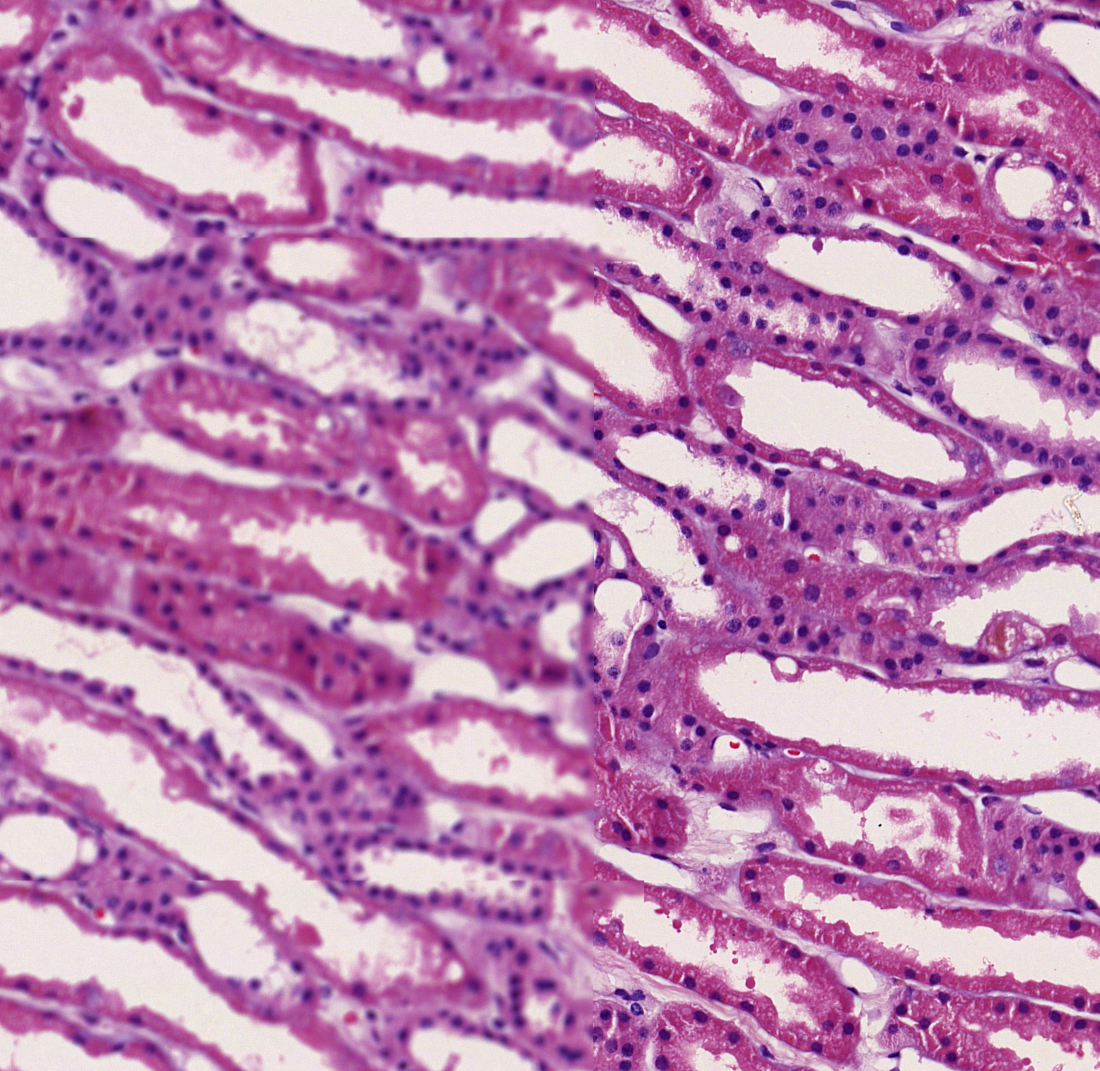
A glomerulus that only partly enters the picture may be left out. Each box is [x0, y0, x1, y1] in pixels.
Section of human kidney.
No glomeruli in this field.